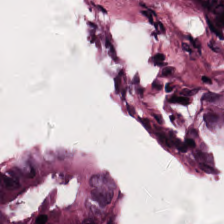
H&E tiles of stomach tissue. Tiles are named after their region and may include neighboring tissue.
Tissue class: tumor epithelium.